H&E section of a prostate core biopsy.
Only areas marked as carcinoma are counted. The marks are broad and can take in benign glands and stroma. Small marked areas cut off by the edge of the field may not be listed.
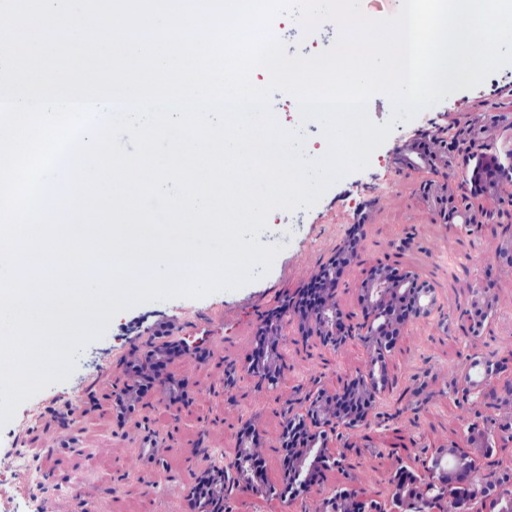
Diagnosis: adenocarcinoma of the prostate
Gleason pattern 4: about 70% of the tissue